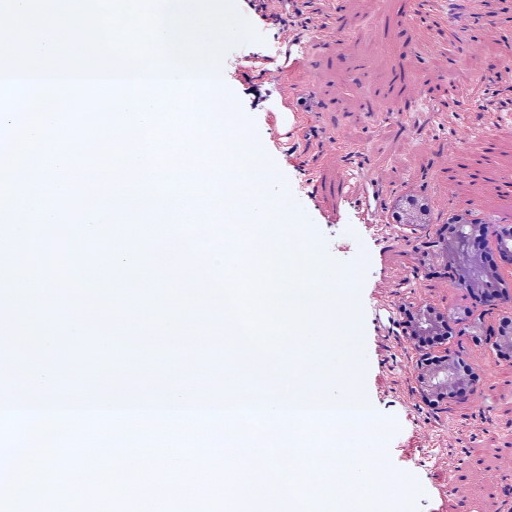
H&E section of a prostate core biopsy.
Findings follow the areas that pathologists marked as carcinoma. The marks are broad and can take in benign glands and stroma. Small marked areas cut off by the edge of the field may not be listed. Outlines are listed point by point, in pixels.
Prostatic adenocarcinoma, Gleason pattern 3 in about 30% of the tissue.
Pattern 3:
407,173 373,198 376,221 406,258 384,304 382,348 409,416 436,427 511,393 511,212